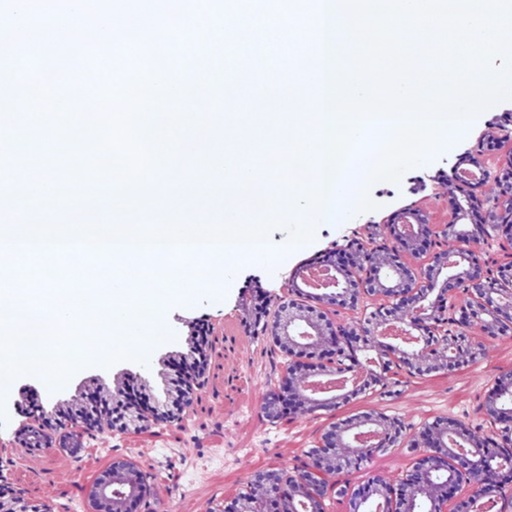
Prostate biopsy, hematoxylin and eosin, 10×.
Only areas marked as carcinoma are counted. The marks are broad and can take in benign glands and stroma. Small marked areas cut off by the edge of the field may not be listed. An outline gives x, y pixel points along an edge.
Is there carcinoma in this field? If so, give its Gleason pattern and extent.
Yes: adenocarcinoma of the prostate, Gleason pattern 3.
Pattern 3 in about 65% of the tissue.
Pattern 3:
(511, 115) (263, 292) (252, 455) (207, 511) (511, 511)